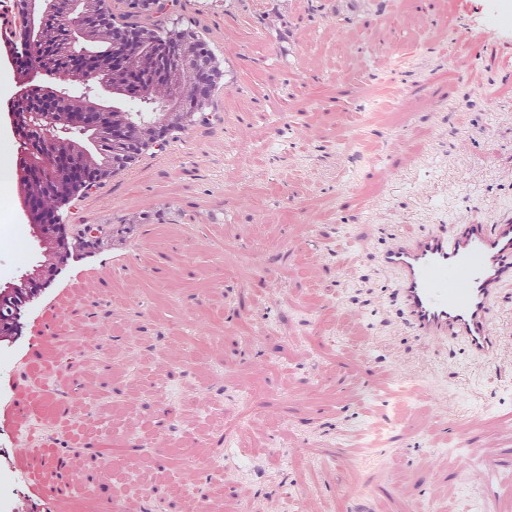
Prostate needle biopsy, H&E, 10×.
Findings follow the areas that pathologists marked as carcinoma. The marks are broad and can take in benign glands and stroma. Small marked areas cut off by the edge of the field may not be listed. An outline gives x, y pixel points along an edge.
Diagnosis: adenocarcinoma
Gleason pattern 3: about 15% of the tissue
Pattern 3:
168,0 120,0 112,13 104,0 8,0 0,6 18,86 9,111 21,144 20,182 42,246 36,265 0,296 0,344 15,341 24,305 41,295 63,266 64,205 131,158 176,138 214,98 219,64 196,23 134,21 134,12